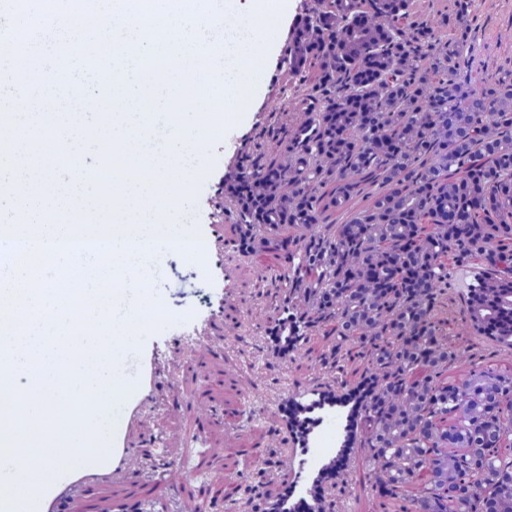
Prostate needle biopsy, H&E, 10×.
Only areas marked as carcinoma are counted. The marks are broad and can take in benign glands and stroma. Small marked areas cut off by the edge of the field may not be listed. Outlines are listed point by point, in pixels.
Diagnosis: prostatic adenocarcinoma
Gleason pattern 4: about 50% of the tissue
Gleason pattern 5: about 10% of the tissue
Cribriform pattern: absent.
Pattern 4:
293,0 275,71 215,186 212,240 311,297 332,377 382,371 361,427 358,511 511,511 511,369 449,341 450,263 390,246 381,221 337,207 330,154 394,55 403,0
511,160 489,172 465,173 417,192 409,210 435,241 456,253 511,249
482,263 463,276 460,311 478,338 511,359 511,268 503,262
Pattern 5:
475,0 456,0 438,28 424,17 401,23 399,57 366,100 355,140 371,137 390,166 369,210 390,213 429,183 511,153 511,85 500,94 487,86 472,91 463,81 469,48 482,31